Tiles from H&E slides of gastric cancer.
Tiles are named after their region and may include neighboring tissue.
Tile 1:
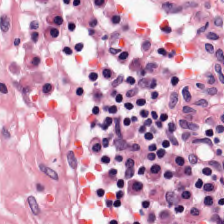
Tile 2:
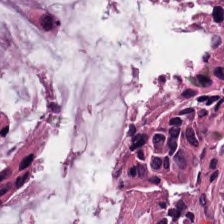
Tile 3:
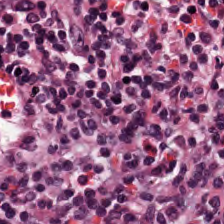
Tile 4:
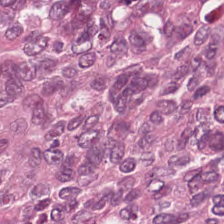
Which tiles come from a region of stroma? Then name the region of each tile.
None of them.
Tile 1: lymphocyte aggregate.
Tile 2: mucin.
Tile 3: lymphocyte aggregate.
Tile 4: tumor epithelium.